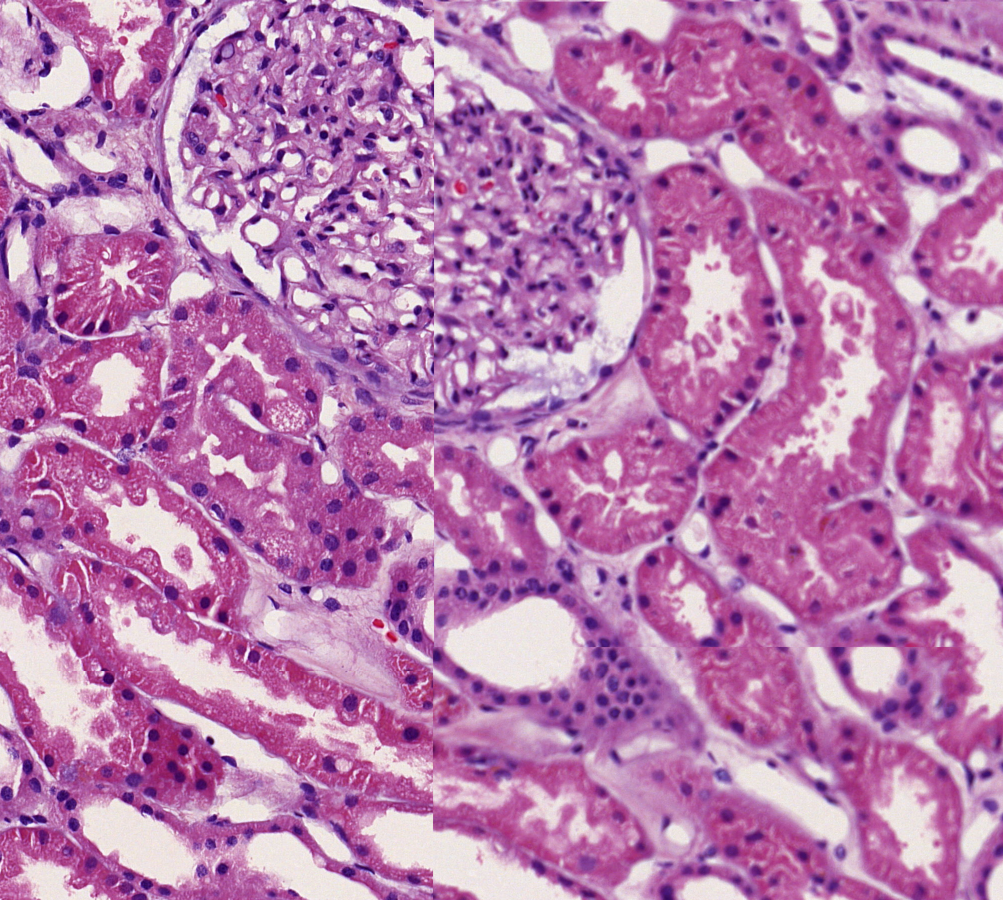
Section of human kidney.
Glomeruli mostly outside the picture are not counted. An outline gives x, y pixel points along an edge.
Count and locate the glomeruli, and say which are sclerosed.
One non-sclerosed glomerulus.
Non-sclerosed:
- (158, 64) (146, 168) (191, 261) (338, 389) (445, 431) (548, 426) (631, 361) (658, 265) (638, 159) (486, 37) (393, 0) (227, 0) (cut by the edge)